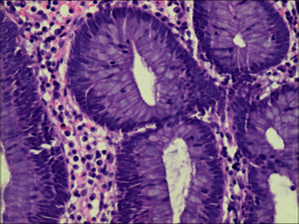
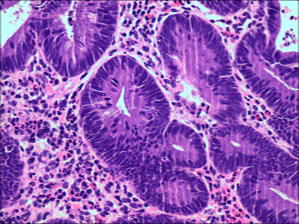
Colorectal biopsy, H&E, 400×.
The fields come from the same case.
Impression: low-grade intraepithelial neoplasia.